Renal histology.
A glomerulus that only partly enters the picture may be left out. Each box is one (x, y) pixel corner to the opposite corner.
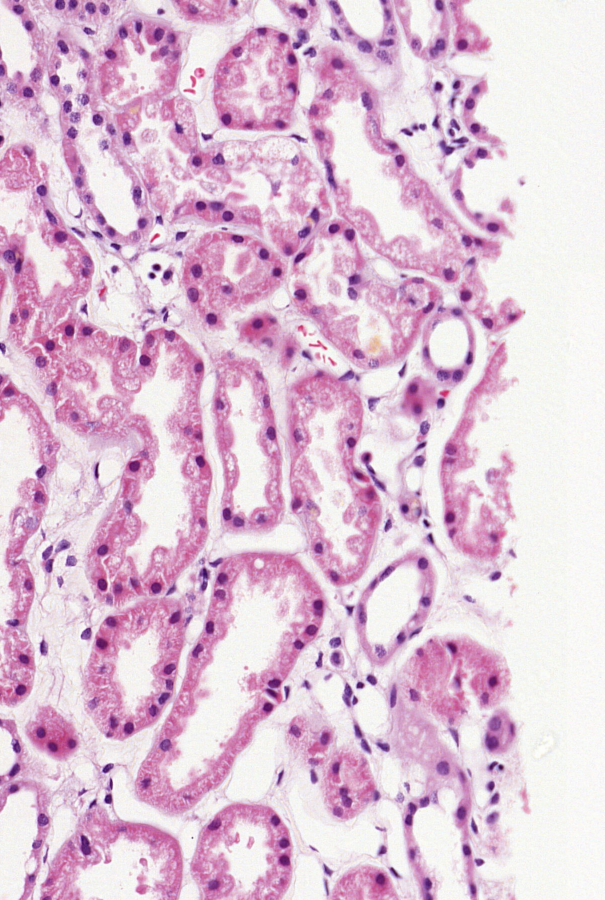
No glomeruli in this field.